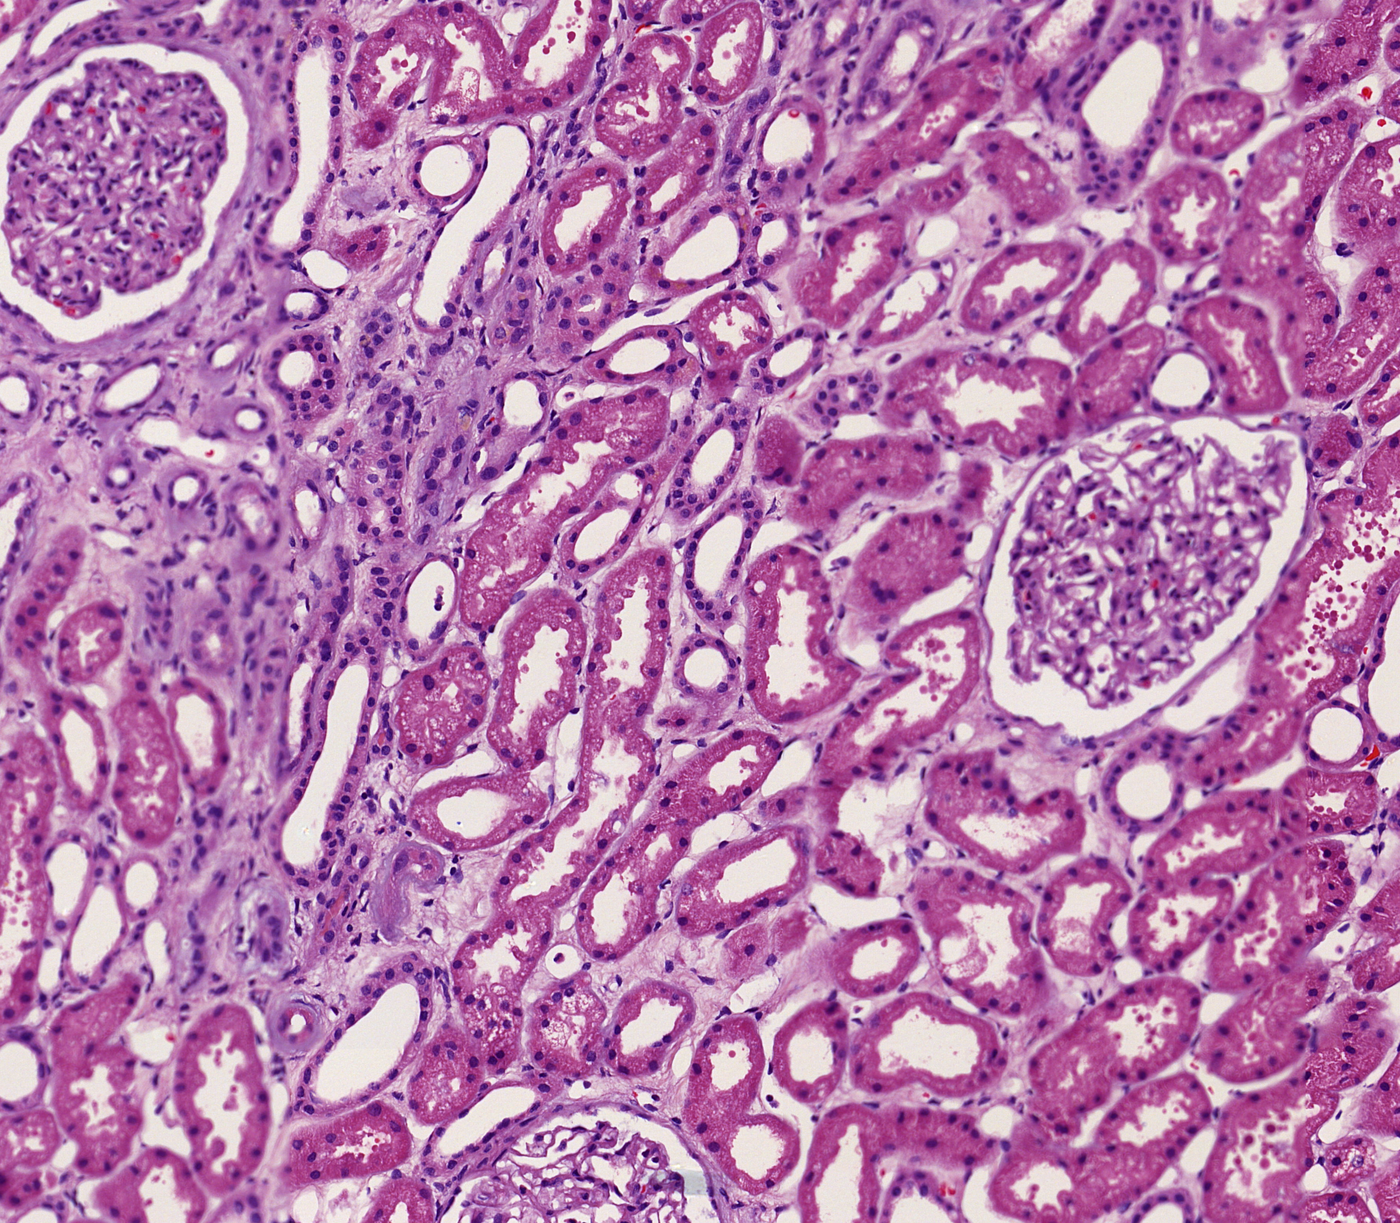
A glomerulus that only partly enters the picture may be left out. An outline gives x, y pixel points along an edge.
Kidney tissue section.
2 glomeruli, none sclerotic.
Non-sclerosed:
- (191, 42) (136, 35) (70, 53) (0, 132) (0, 313) (25, 337) (67, 350) (146, 324) (212, 266) (233, 233) (250, 153) (247, 105) (227, 68) (cut by the edge)
- (1289, 408) (1235, 405) (1091, 432) (1048, 467) (979, 580) (970, 672) (990, 717) (1045, 738) (1125, 742) (1239, 648) (1291, 577) (1319, 494) (1317, 444)